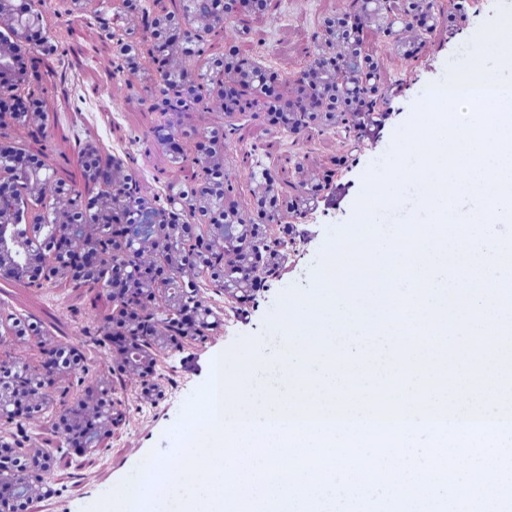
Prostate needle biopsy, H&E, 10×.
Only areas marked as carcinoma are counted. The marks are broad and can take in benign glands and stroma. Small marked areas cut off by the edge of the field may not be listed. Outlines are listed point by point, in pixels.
Adenocarcinoma, Gleason pattern 4 in nearly all of the tissue.
Cribriform pattern: absent.
Pattern 4:
489,0 0,0 0,511 73,511 155,438